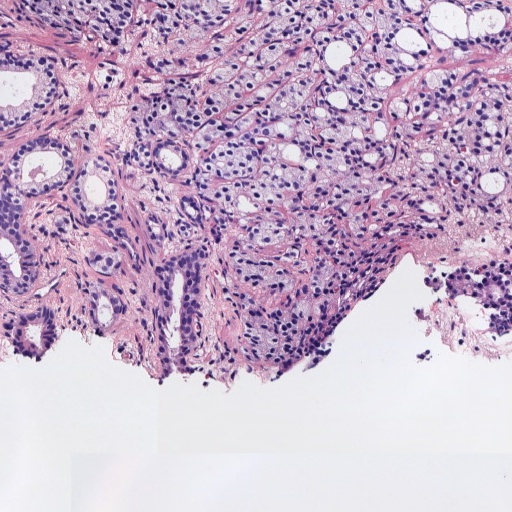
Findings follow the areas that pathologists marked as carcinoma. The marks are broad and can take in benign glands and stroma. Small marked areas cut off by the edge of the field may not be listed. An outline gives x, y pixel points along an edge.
Prostate tissue from a needle core, H&E.
Diagnosis: adenocarcinoma
Gleason pattern 4: about 70% of the tissue
Pattern 4:
(4, 3) (0, 27) (91, 45) (88, 99) (129, 92) (105, 155) (155, 214) (175, 201) (187, 259) (217, 255) (239, 373) (308, 356) (396, 247) (511, 326) (511, 0)